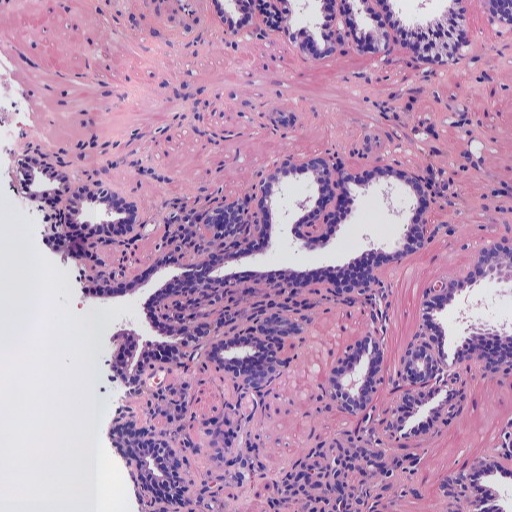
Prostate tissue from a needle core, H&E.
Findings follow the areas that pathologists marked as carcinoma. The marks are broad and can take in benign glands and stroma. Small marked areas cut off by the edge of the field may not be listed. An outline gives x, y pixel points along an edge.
Benign prostatic tissue; no carcinoma.